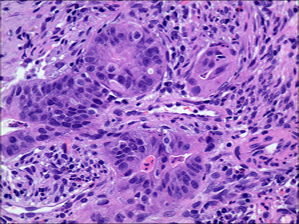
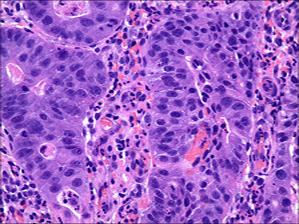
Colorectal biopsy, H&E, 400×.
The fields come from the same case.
Diagnosis: adenocarcinoma.